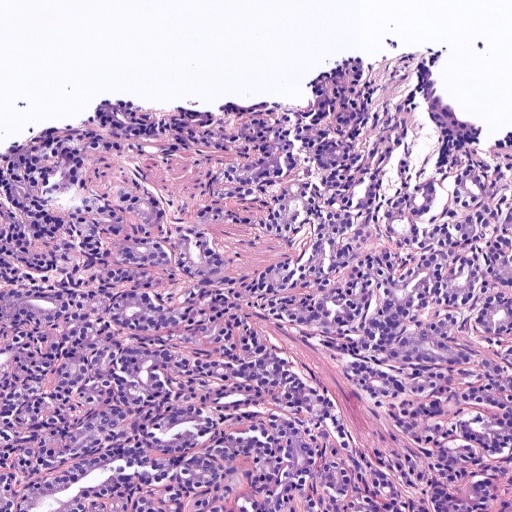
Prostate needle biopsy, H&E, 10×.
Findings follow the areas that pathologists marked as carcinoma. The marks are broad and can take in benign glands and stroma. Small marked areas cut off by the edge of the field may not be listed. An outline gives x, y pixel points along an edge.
Adenocarcinoma of the prostate, Gleason pattern 4 in about 65% of the tissue.
No cribriform glands.
Pattern 4:
(8, 151) (0, 161) (0, 511) (171, 511) (173, 481) (147, 436) (172, 353) (162, 210) (130, 185)
(511, 202) (408, 279) (365, 259) (261, 306) (187, 300) (217, 348) (175, 367) (158, 431) (211, 432) (177, 467) (222, 486) (206, 511) (511, 511)